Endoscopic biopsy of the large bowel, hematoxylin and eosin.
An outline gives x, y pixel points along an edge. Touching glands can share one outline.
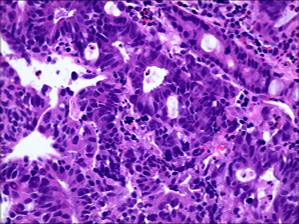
Tumor epithelium:
0,0 15,56 61,44 85,78 104,77 81,90 78,120 59,90 38,127 54,155 0,165 5,223 298,223 298,129 269,102 298,120 298,79 266,60 298,29 298,0 155,0 182,41 172,54 150,0
0,54 0,157 4,157 33,130 49,106 51,88 44,85 38,91 23,87 16,72
Impression: colorectal adenocarcinoma.